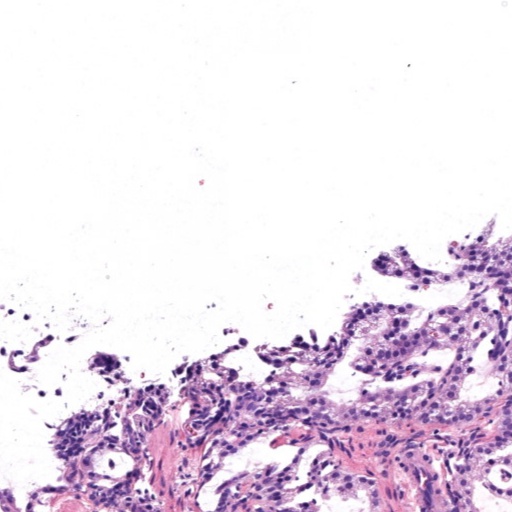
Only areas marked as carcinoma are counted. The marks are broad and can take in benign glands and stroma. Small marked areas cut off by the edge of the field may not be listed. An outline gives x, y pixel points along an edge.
Prostate tissue from a needle core, H&E.
Adenocarcinoma, Gleason pattern 4 in about 15% of the tissue.
Pattern 4:
511,277 454,339 430,386 438,413 465,437 448,482 460,511 483,511 482,497 511,505